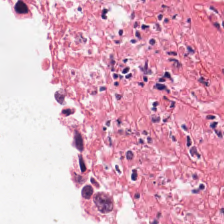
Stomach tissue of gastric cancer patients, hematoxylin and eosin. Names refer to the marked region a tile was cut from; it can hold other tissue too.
Region of debris.
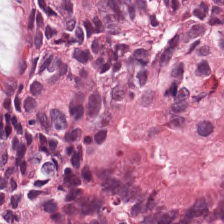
Region of tumor epithelium.
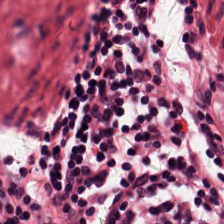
Region of lymphocyte aggregate.
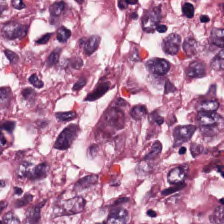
Region of tumor epithelium.
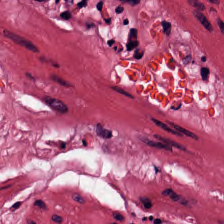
Region of smooth muscle.
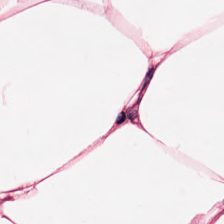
Region of adipose tissue.